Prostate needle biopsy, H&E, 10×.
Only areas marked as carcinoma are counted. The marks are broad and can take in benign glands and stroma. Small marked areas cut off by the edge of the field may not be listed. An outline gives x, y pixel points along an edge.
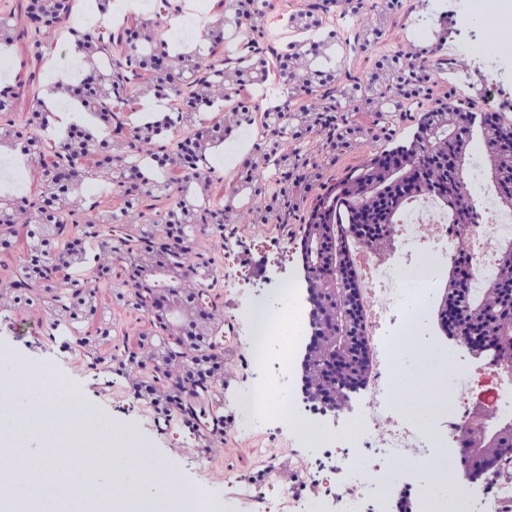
Adenocarcinoma of the prostate, Gleason pattern 4 in about 85% of the tissue.
Cribriform pattern: absent.
Pattern 4:
0,0 0,51 14,55 11,78 0,80 0,151 18,153 24,190 0,189 0,329 54,353 173,446 205,454 231,430 227,370 243,349 231,284 267,283 321,184 417,123 408,149 331,184 307,216 304,402 339,414 369,378 350,245 362,240 388,260 399,207 435,195 452,224 438,331 494,360 460,428 473,483 509,451 511,129 498,113 432,107 450,50 432,8 209,0 197,12 188,0 152,0 113,18 118,0 92,0 94,21 76,25 81,0